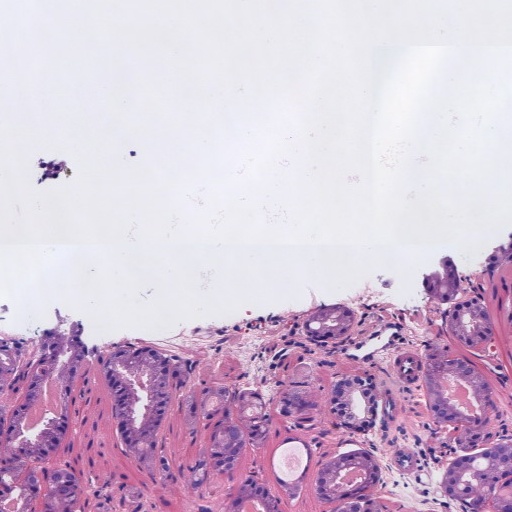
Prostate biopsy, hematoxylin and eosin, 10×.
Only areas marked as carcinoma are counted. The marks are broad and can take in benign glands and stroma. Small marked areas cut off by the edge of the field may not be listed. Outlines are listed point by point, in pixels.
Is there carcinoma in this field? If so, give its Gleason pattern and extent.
Yes: prostatic adenocarcinoma, Gleason pattern 3.
Pattern 3 in nearly all of the tissue.
Pattern 3:
(511, 248) (418, 302) (0, 366) (0, 511) (511, 511)